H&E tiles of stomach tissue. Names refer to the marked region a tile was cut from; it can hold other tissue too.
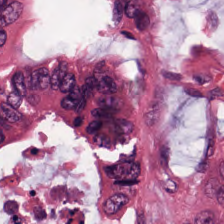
Tissue type: tumor epithelium.
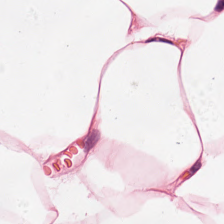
Tissue type: adipose tissue.
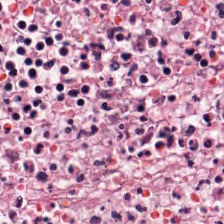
Tissue type: debris.
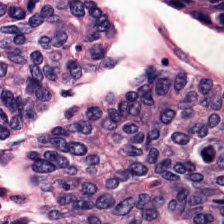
Tissue type: tumor epithelium.